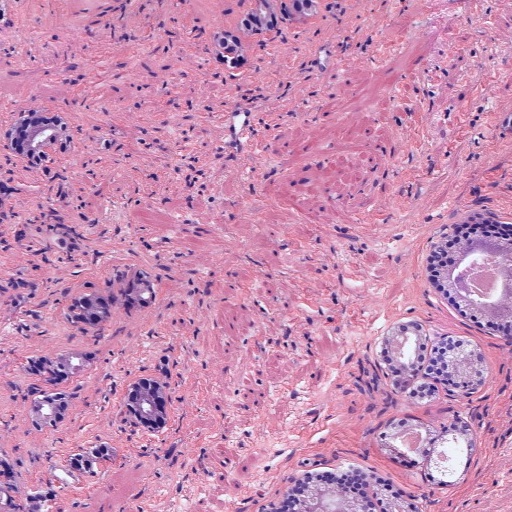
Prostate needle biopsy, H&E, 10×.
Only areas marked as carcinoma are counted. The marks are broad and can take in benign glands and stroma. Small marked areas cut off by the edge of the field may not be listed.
Diagnosis: adenocarcinoma
Gleason pattern 3: about 20% of the tissue